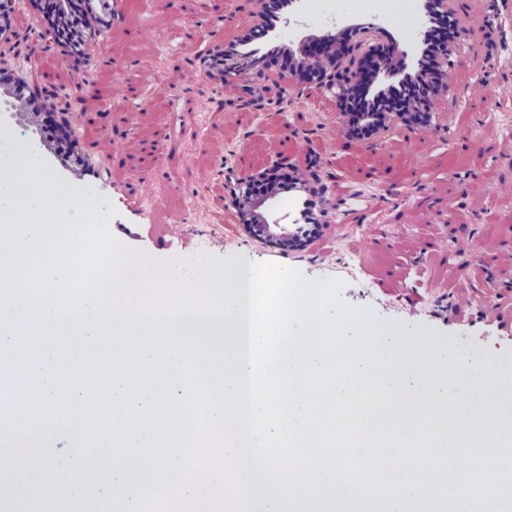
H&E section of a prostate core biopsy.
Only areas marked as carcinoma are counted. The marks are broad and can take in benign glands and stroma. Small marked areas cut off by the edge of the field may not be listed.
No carcinoma. Benign prostate.